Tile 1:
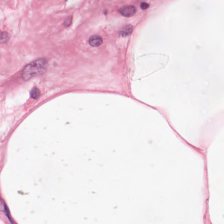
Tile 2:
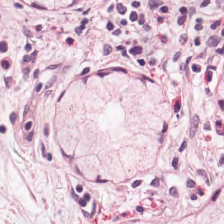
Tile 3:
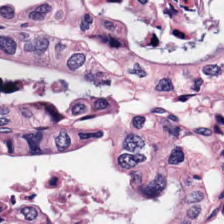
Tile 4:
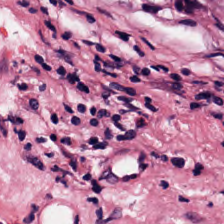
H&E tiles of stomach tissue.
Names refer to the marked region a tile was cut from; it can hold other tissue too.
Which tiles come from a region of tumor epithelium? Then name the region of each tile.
Tile 3.
Tile 1: adipose tissue.
Tile 2: normal mucosa.
Tile 3: tumor epithelium.
Tile 4: stroma.